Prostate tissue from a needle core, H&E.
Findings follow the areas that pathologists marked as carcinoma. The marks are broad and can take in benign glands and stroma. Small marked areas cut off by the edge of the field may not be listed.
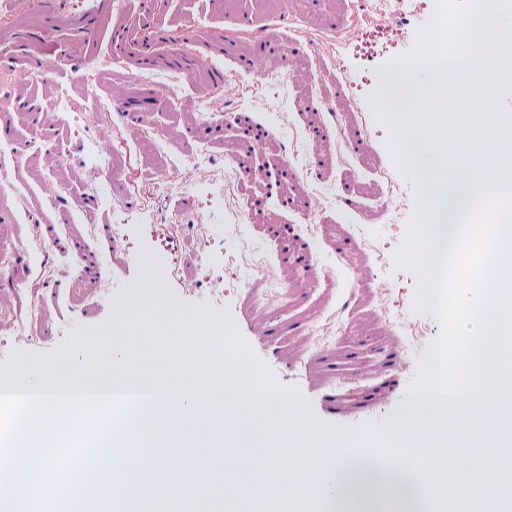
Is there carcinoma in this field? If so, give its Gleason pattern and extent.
Benign prostatic tissue; no carcinoma.